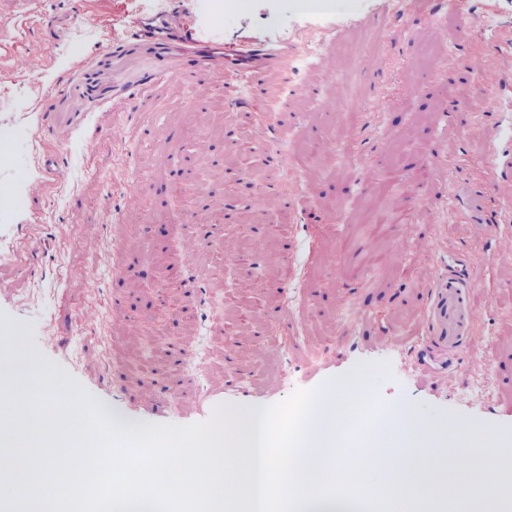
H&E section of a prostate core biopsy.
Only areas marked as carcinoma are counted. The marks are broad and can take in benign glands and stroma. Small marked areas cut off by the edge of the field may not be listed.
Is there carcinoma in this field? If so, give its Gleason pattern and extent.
No carcinoma. Benign prostate.